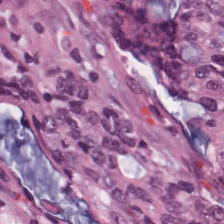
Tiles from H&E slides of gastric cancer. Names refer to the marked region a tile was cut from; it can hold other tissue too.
Tissue class: tumor epithelium.
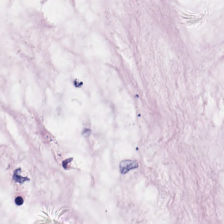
Tissue class: mucin.
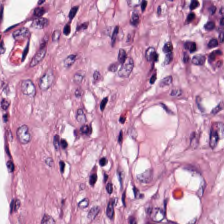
Tissue class: stroma.
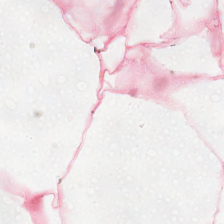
Tissue class: adipose tissue.